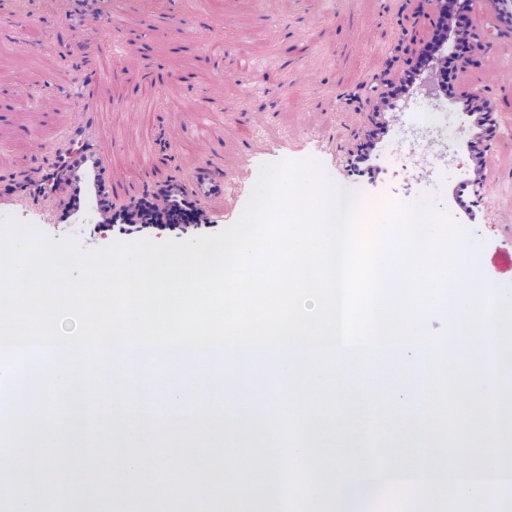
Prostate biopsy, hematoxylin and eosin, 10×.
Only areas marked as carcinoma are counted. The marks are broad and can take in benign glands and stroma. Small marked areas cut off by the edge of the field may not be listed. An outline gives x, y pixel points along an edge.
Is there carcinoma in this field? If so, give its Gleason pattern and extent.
Benign prostatic tissue; no carcinoma.